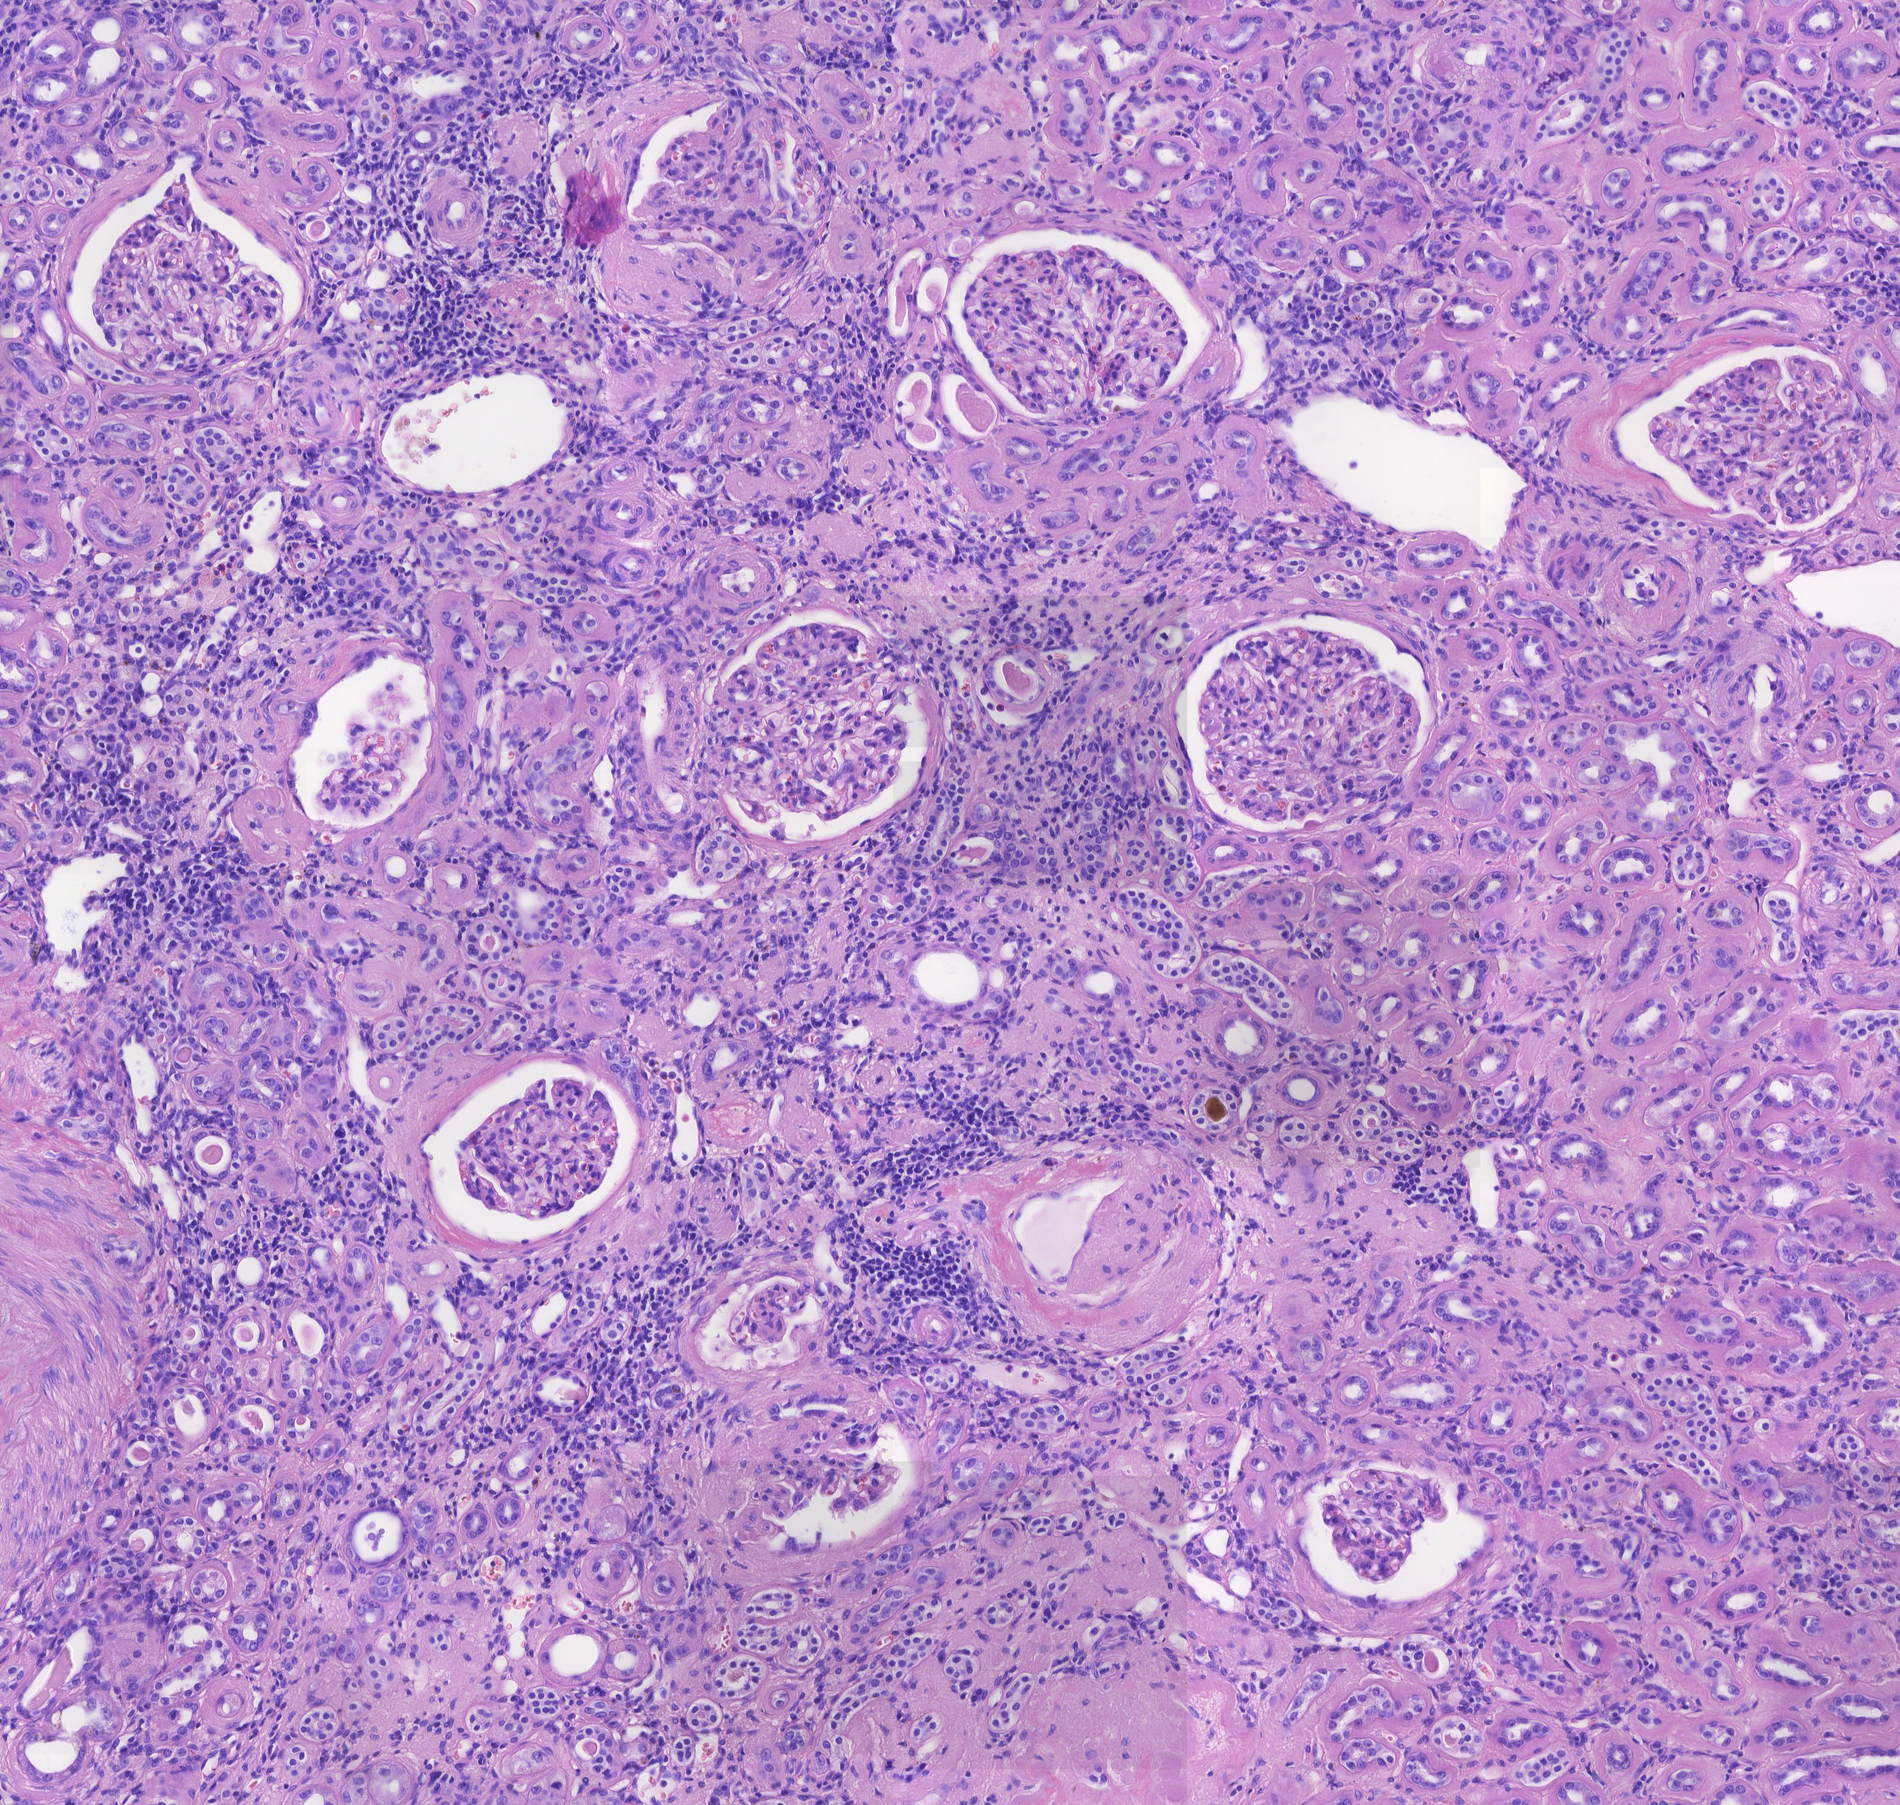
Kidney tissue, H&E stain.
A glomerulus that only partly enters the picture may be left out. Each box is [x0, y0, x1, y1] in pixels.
12 glomeruli: 11 normal and 1 sclerosed, so 8% are sclerosed.
Sclerosed:
- [953, 1146, 1218, 1351]
Normal:
- [53, 142, 313, 379]
- [276, 638, 440, 840]
- [408, 1050, 641, 1255]
- [565, 81, 842, 330]
- [678, 1269, 828, 1386]
- [695, 606, 943, 848]
- [698, 1396, 922, 1568]
- [943, 223, 1213, 431]
- [1165, 609, 1442, 836]
- [1272, 1451, 1508, 1632]
- [1576, 330, 1876, 536]